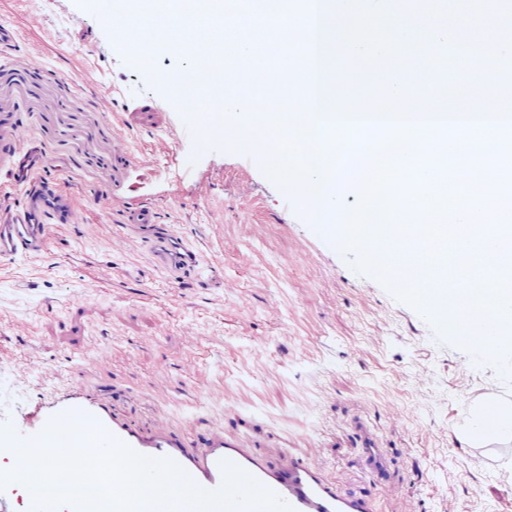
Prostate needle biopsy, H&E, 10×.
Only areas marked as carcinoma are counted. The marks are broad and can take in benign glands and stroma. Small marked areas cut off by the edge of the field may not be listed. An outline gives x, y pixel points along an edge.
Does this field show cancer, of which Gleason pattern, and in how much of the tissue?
No carcinoma. Benign prostate.